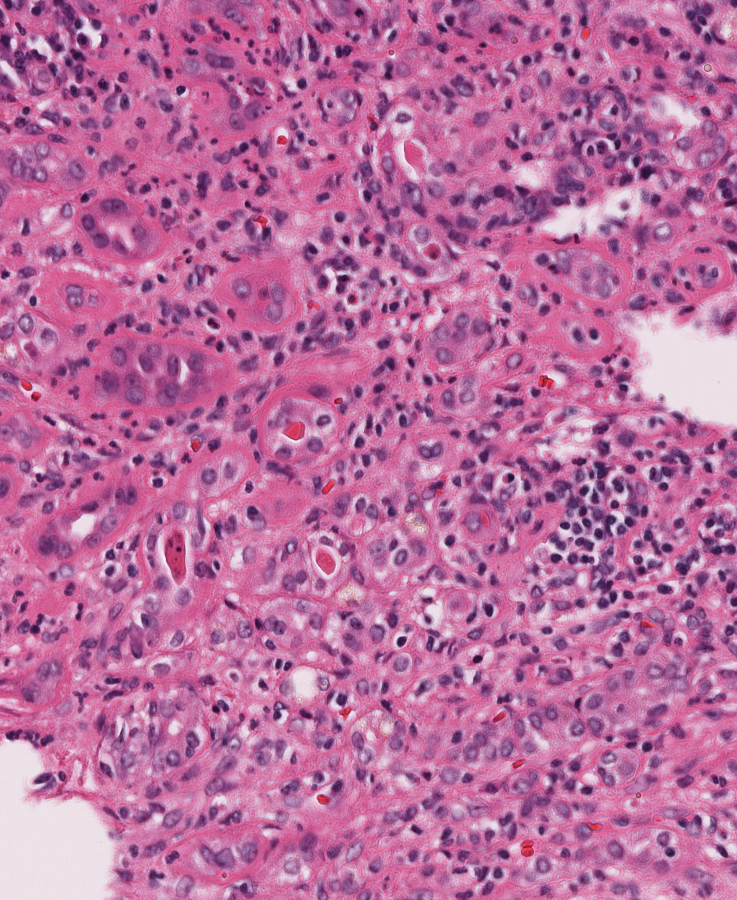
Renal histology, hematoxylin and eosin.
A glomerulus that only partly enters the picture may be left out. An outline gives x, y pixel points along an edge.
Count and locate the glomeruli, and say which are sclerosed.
This field holds no glomerulus.